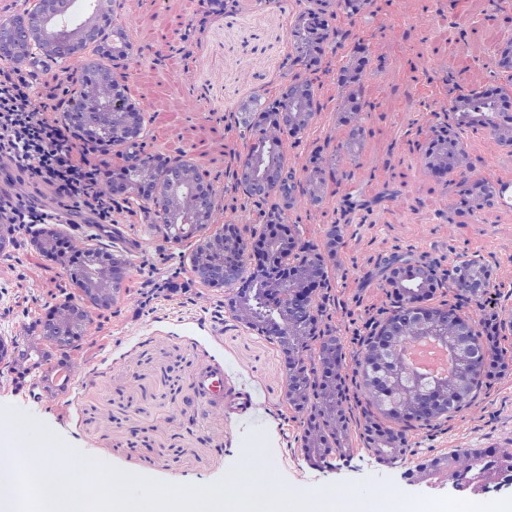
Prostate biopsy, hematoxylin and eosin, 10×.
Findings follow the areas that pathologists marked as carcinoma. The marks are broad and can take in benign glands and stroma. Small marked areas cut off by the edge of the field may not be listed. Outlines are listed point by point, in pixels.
Prostatic adenocarcinoma, Gleason pattern 3 in about 60% of the tissue.
Pattern 3:
0,15 0,374 9,386 50,400 74,395 86,378 78,353 106,329 104,314 122,314 132,302 136,322 169,283 190,276 227,295 235,329 283,354 291,375 286,409 298,413 301,441 322,477 373,463 402,482 443,477 463,489 511,489 511,442 421,446 432,425 477,408 511,369 511,310 498,320 508,295 501,283 488,286 493,255 453,259 463,229 492,207 493,179 460,173 461,133 478,127 511,145 511,33 494,49 495,74 480,88 466,88 444,65 444,98 433,105 416,165 450,184 452,197 436,204 444,233 411,260 387,255 354,275 349,306 383,286 391,295 367,325 358,360 347,363 327,270 349,269 355,217 403,194 360,197 348,182 371,136 360,117 370,46 347,47 329,77 324,64 333,32 381,0 201,0 209,20 293,8 298,21 283,70 240,102 250,144 238,188 261,221 249,239 234,223 206,225 215,190 200,160 145,149 151,127 126,84 127,39 111,21 120,0 91,0 82,18 72,17 79,0 35,0 28,16